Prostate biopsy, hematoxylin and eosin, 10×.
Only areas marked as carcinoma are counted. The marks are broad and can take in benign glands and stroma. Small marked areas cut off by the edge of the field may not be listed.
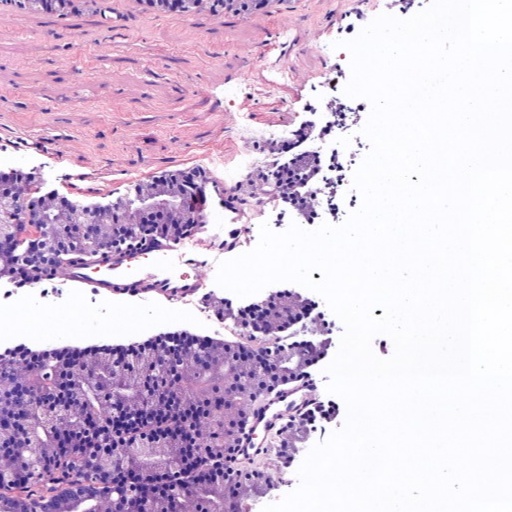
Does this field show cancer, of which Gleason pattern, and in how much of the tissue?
Yes: prostatic adenocarcinoma, Gleason pattern 4.
Pattern 4 in about 30% of the tissue.
There is a cribriform component.